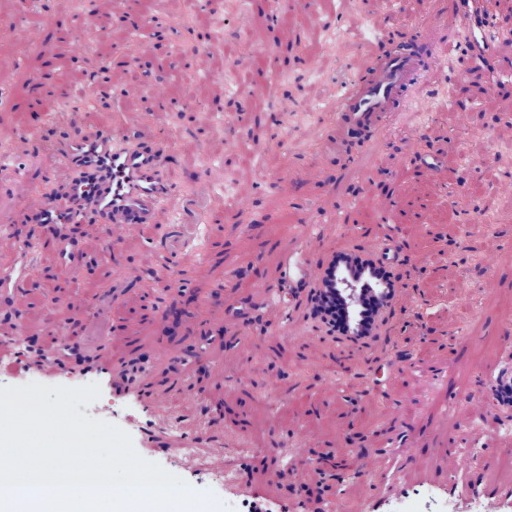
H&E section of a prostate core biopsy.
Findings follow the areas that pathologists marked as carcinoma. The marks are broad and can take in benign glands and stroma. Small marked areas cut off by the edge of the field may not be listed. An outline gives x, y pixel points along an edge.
No carcinoma. Benign prostate.